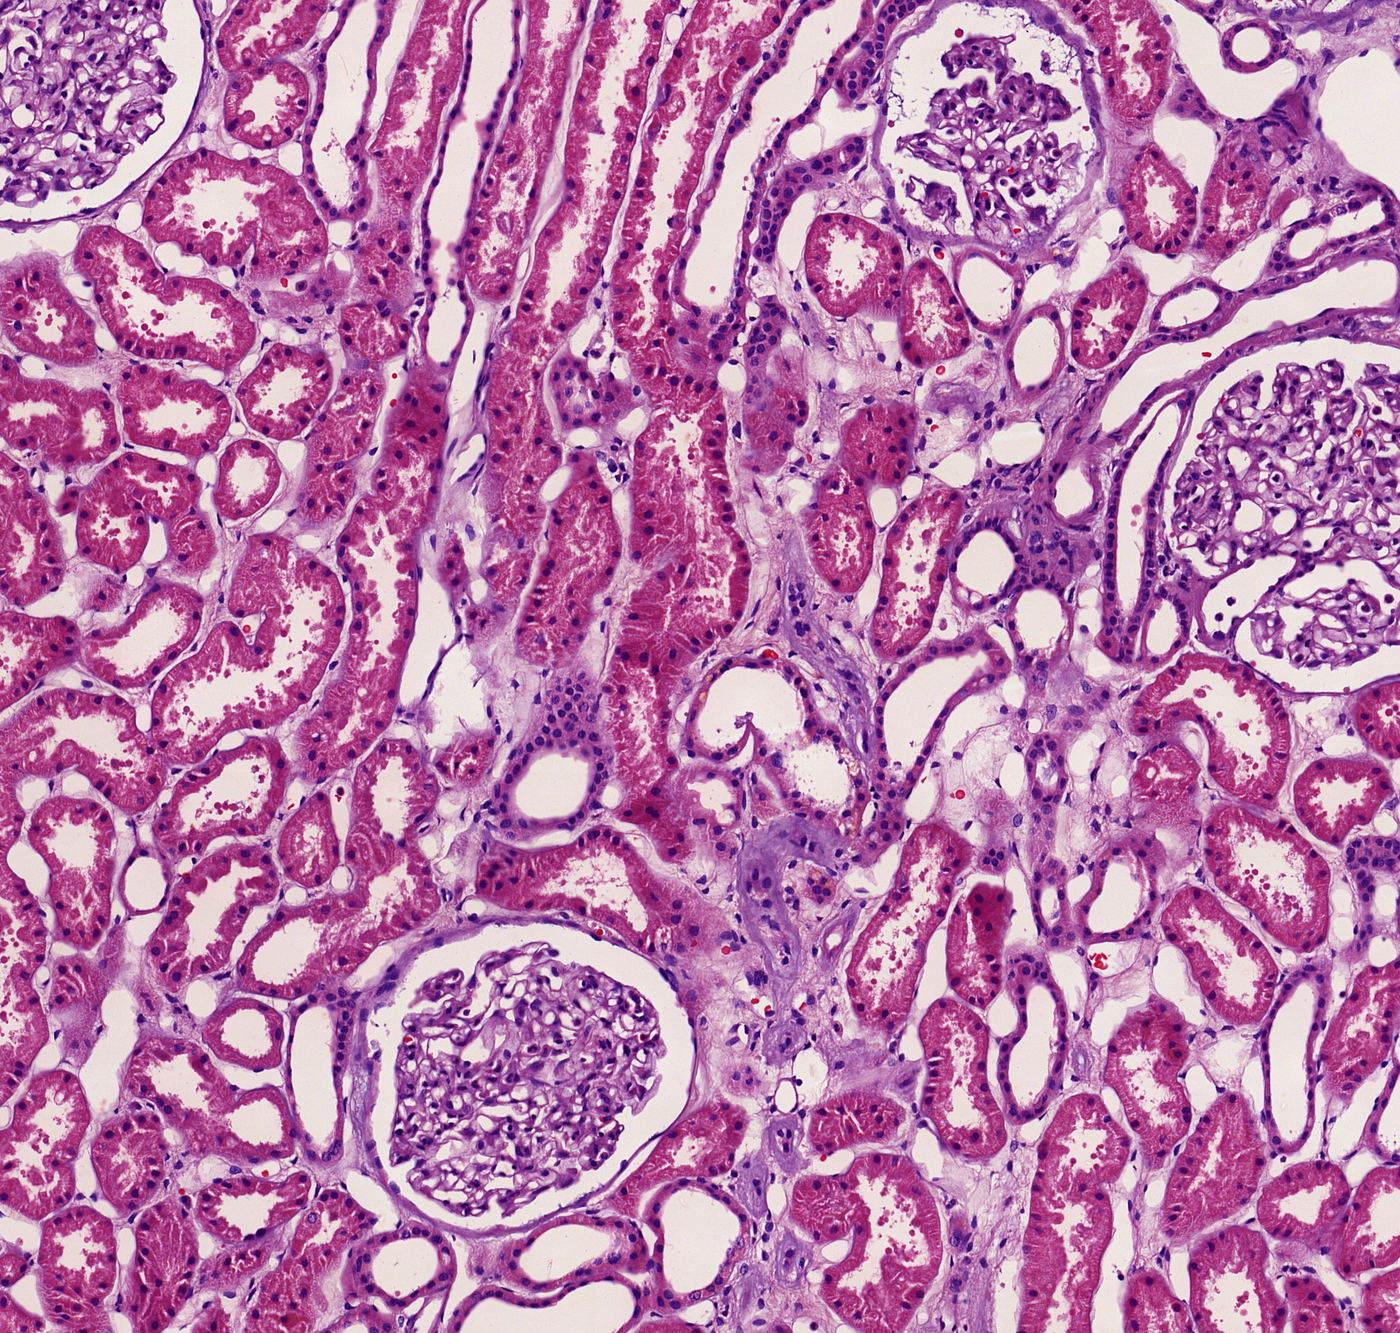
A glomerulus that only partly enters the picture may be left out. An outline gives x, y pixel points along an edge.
Renal histology.
Normal glomerulus: (213, 0) (0, 0) (0, 246) (98, 227) (157, 190) (220, 73) (cut by the edge)
Normal glomerulus: (625, 935) (457, 920) (404, 944) (354, 985) (329, 1030) (328, 1092) (378, 1186) (426, 1228) (486, 1239) (564, 1223) (613, 1199) (684, 1135) (707, 1079) (697, 1020) (671, 969)
Normal glomerulus: (935, 0) (887, 36) (863, 108) (865, 188) (918, 248) (993, 273) (1063, 234) (1105, 170) (1095, 87) (1067, 13) (cut by the edge)
Normal glomerulus: (1379, 319) (1309, 325) (1243, 347) (1188, 388) (1154, 467) (1151, 528) (1167, 594) (1248, 672) (1343, 708) (1399, 693) (1399, 332) (cut by the edge)
4 glomeruli, none sclerosed.